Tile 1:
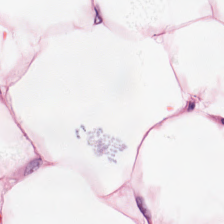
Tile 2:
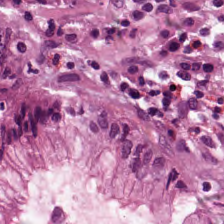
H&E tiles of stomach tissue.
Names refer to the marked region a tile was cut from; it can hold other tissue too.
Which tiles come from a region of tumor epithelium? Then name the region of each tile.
None of them.
Tile 1: adipose tissue.
Tile 2: normal mucosa.